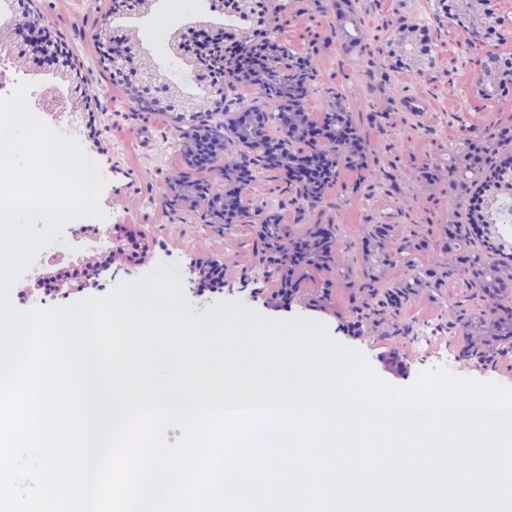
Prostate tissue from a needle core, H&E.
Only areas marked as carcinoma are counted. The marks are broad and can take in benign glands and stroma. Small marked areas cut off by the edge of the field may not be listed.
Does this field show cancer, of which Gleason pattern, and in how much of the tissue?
Yes: adenocarcinoma, Gleason pattern 4.
Pattern 4 in about 60% of the tissue.
No cribriform glands.